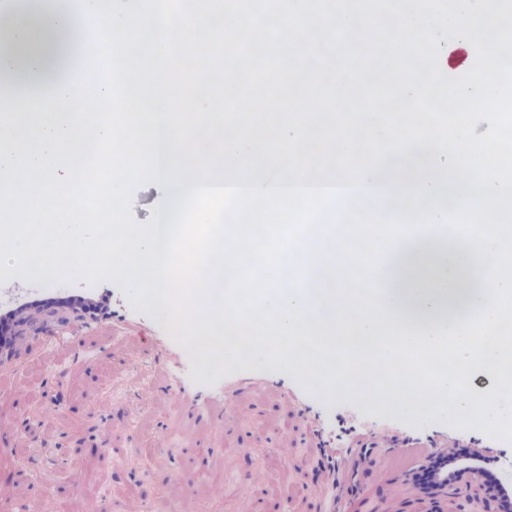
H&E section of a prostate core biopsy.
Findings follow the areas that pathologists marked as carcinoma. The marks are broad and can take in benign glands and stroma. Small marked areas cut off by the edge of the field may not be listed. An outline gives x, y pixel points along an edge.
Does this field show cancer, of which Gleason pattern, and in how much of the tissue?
No carcinoma. Benign prostate.